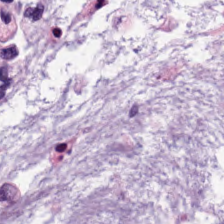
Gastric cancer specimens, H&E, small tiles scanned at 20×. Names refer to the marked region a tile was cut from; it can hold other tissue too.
Tissue type: mucus.
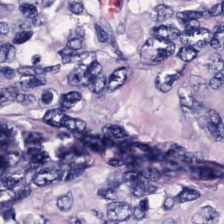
Tissue type: tumor epithelium.
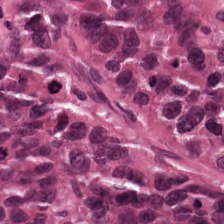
Tissue type: tumor epithelium.
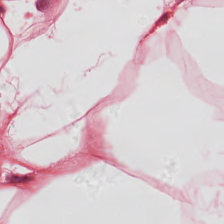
Tissue type: adipose tissue.
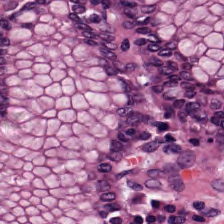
Tissue type: normal mucosa.
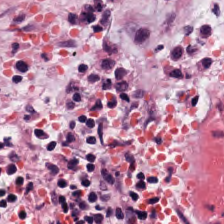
Tissue type: debris.